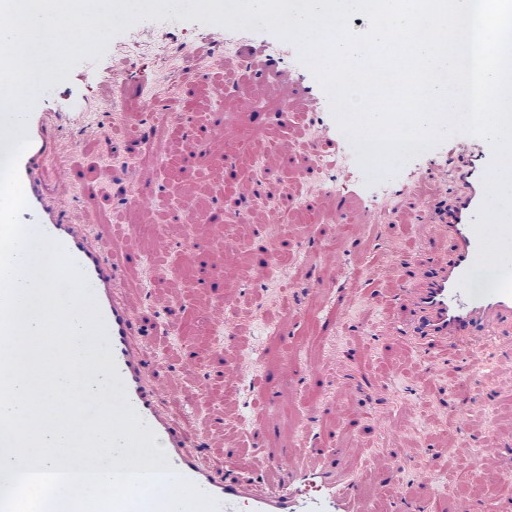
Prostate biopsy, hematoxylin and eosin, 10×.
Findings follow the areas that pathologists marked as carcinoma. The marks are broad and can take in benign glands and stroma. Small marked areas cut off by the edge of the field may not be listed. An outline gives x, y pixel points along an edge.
No carcinoma. Benign prostate.